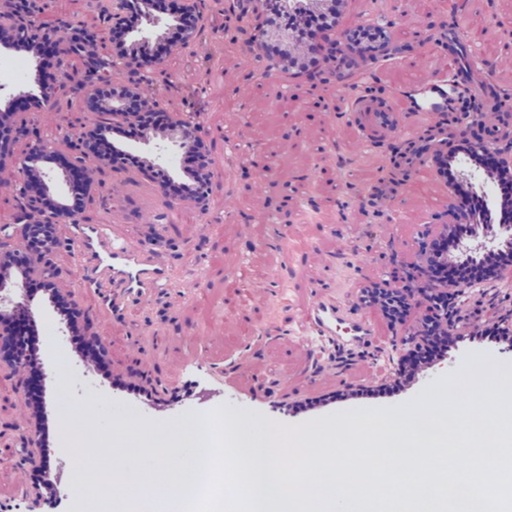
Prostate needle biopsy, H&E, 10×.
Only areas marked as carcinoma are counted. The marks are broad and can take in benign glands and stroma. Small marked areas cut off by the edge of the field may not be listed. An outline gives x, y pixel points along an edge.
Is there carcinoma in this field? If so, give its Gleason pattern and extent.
Benign prostatic tissue; no carcinoma.